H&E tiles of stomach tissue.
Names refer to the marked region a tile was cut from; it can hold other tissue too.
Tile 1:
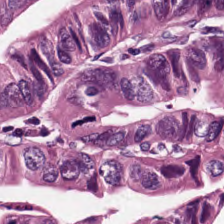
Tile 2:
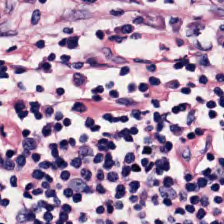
Tile 1: tumor epithelium.
Tile 2: lymphocyte aggregate.